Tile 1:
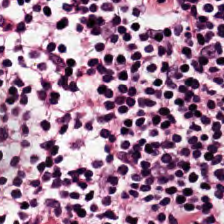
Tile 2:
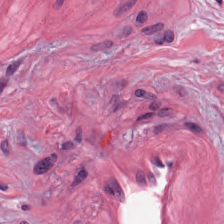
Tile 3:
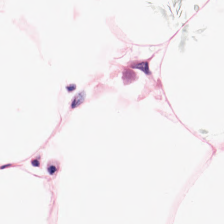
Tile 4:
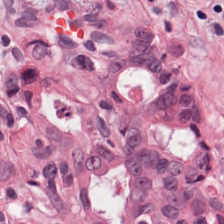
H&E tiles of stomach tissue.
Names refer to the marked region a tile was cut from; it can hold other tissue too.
Tile 1: lymphocyte aggregate.
Tile 2: stroma.
Tile 3: adipose tissue.
Tile 4: tumor epithelium.